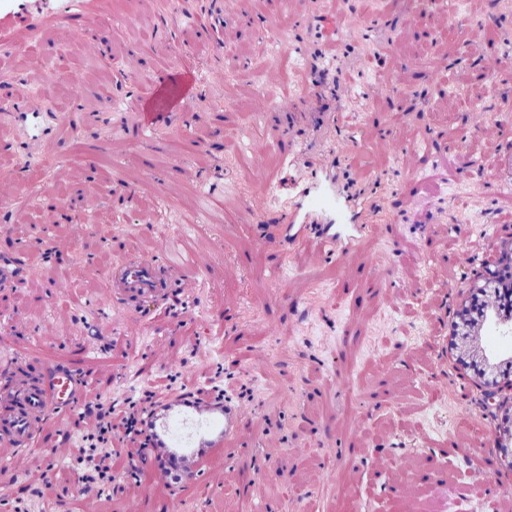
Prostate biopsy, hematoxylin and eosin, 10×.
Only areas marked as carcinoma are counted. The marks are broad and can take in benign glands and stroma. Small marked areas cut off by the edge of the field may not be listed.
No carcinoma. Benign prostate.